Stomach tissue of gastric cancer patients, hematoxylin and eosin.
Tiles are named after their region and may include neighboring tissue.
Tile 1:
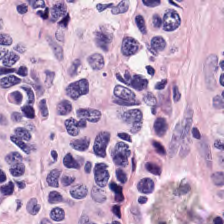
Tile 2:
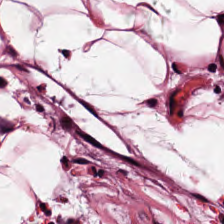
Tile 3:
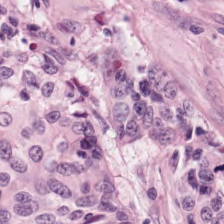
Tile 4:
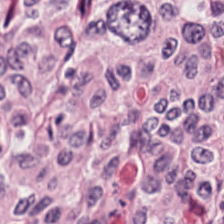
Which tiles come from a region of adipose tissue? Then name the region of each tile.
Tile 2.
Tile 1: tumor epithelium.
Tile 2: adipose tissue.
Tile 3: tumor epithelium.
Tile 4: tumor epithelium.